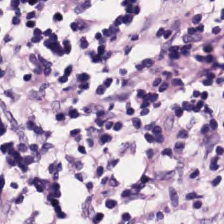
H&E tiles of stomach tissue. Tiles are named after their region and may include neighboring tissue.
Tissue type: lymphocyte aggregate.